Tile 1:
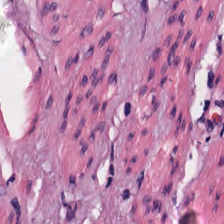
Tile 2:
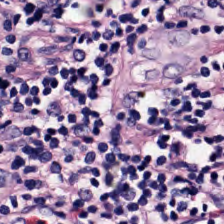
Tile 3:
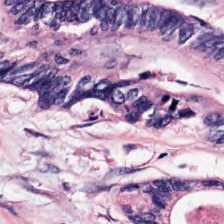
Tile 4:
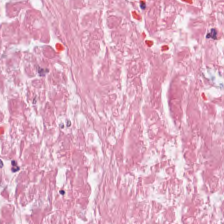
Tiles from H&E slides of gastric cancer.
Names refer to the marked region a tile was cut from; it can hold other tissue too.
Tile 1: muscle.
Tile 2: lymphocyte aggregate.
Tile 3: tumor epithelium.
Tile 4: debris.